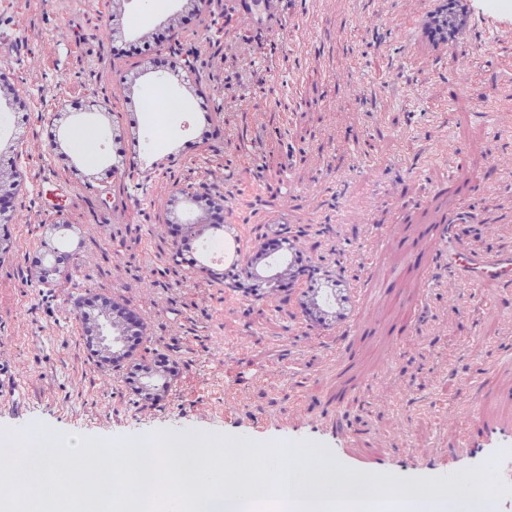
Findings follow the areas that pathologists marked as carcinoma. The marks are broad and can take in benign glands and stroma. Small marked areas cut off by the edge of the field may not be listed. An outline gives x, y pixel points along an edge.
Prostate tissue from a needle core, H&E.
Diagnosis: adenocarcinoma of the prostate
Gleason pattern 3: about 25% of the tissue
Pattern 3:
(0, 59) (0, 110) (10, 114) (10, 131) (0, 139) (0, 390) (10, 389) (15, 381) (5, 359) (9, 327) (2, 299) (8, 256) (15, 245) (23, 246) (29, 254) (40, 287) (67, 297) (78, 320) (82, 355) (93, 364) (121, 370) (118, 387) (127, 405) (151, 410) (179, 391) (181, 364) (175, 349) (159, 338) (130, 304) (79, 284) (71, 263) (89, 239) (90, 230) (80, 215) (85, 198) (91, 192) (107, 195) (122, 182) (162, 172) (170, 176) (171, 184) (161, 209) (163, 224) (176, 239) (184, 268) (259, 301) (298, 295) (300, 316) (311, 331) (348, 329) (362, 318) (364, 296) (305, 254) (289, 237) (268, 231) (241, 243) (236, 224) (221, 208) (214, 185) (196, 178) (187, 160) (215, 139) (217, 124) (172, 41) (195, 23) (208, 0) (178, 0) (177, 7) (138, 34) (126, 31) (127, 7) (134, 0) (97, 0) (100, 55) (128, 61) (131, 67) (120, 77) (109, 107) (95, 95) (77, 92) (61, 97) (51, 108) (45, 133) (56, 154) (56, 169) (79, 201) (74, 207) (40, 216) (29, 229) (15, 229) (12, 224) (25, 182) (32, 175) (25, 146) (33, 134) (37, 112) (11, 78) (9, 64)